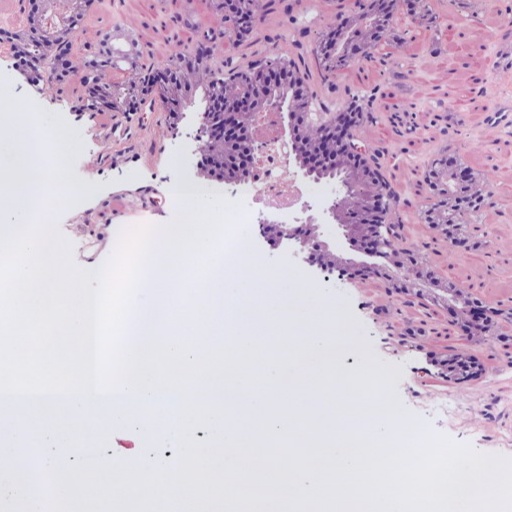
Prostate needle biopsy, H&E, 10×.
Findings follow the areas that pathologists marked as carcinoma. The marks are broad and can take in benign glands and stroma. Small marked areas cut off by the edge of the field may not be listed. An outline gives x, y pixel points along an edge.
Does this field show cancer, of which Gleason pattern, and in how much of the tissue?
Yes: adenocarcinoma, Gleason pattern 4.
Pattern 4 in about 65% of the tissue.
No cribriform glands.
Pattern 4:
0,25 0,64 15,80 74,119 118,135 105,139 112,142 142,124 154,105 167,135 205,91 212,117 199,160 204,176 218,183 259,178 275,133 264,111 287,84 282,115 290,159 306,176 339,177 340,222 350,242 385,258 382,267 395,277 386,283 387,303 408,291 419,310 459,325 460,346 433,357 425,381 490,374 491,349 511,372 511,301 475,298 430,264 441,250 491,249 486,227 470,210 499,222 503,199 461,155 457,139 470,130 508,127 511,107 488,105 472,117 443,102 421,109 411,101 414,72 398,60 419,43 426,56 441,53 444,21 437,4 470,20 500,18 488,73 473,95 474,104 482,102 511,71 511,0 153,0 148,20 103,31 92,25 94,14 126,0 26,0 21,20